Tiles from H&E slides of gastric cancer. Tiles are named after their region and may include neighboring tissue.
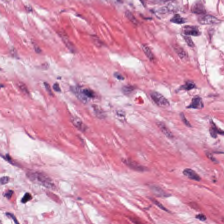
Muscle.
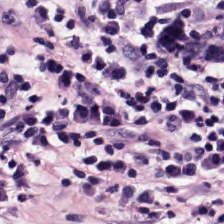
Lymphocyte aggregate.
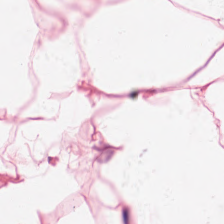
Adipose tissue.
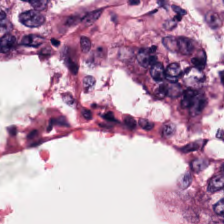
Tumor epithelium.
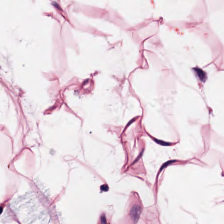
Adipose tissue.
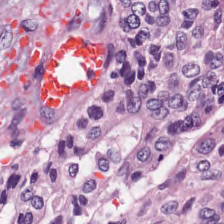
Tumor epithelium.
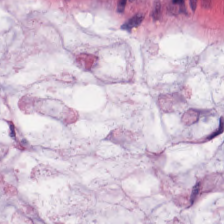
Mucus.
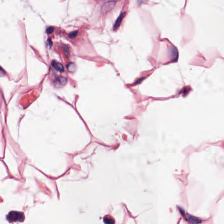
Adipose tissue.